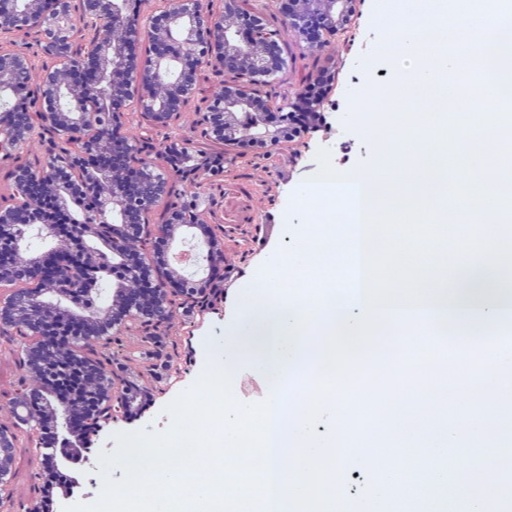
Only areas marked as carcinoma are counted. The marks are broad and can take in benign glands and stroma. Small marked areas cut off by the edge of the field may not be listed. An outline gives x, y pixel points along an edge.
H&E section of a prostate core biopsy.
Prostatic adenocarcinoma, Gleason pattern 4 in about 45% of the tissue.
There is a cribriform component.
Pattern 4:
205,0 82,0 85,44 49,72 22,42 0,43 0,323 13,341 136,336 159,310 147,247 177,171 157,144 202,94